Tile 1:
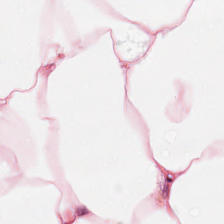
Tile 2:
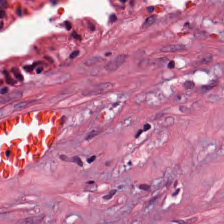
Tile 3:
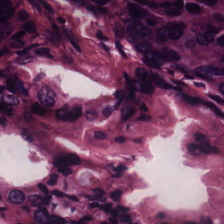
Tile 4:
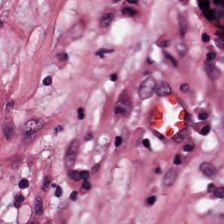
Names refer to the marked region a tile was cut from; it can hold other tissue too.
Tiles from H&E slides of gastric cancer.
Tile 1: adipose tissue.
Tile 2: stroma.
Tile 3: tumor epithelium.
Tile 4: stroma.